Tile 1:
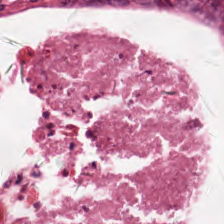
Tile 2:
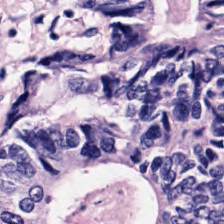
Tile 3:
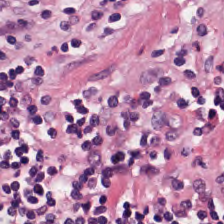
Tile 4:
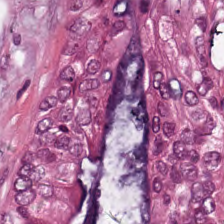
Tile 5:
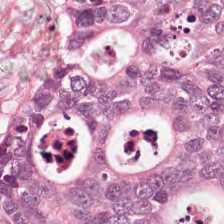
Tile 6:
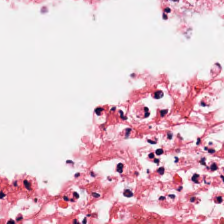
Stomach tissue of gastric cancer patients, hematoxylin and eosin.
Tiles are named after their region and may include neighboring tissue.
Tile 1: debris.
Tile 2: tumor epithelium.
Tile 3: lymphocyte aggregate.
Tile 4: tumor epithelium.
Tile 5: tumor epithelium.
Tile 6: debris.